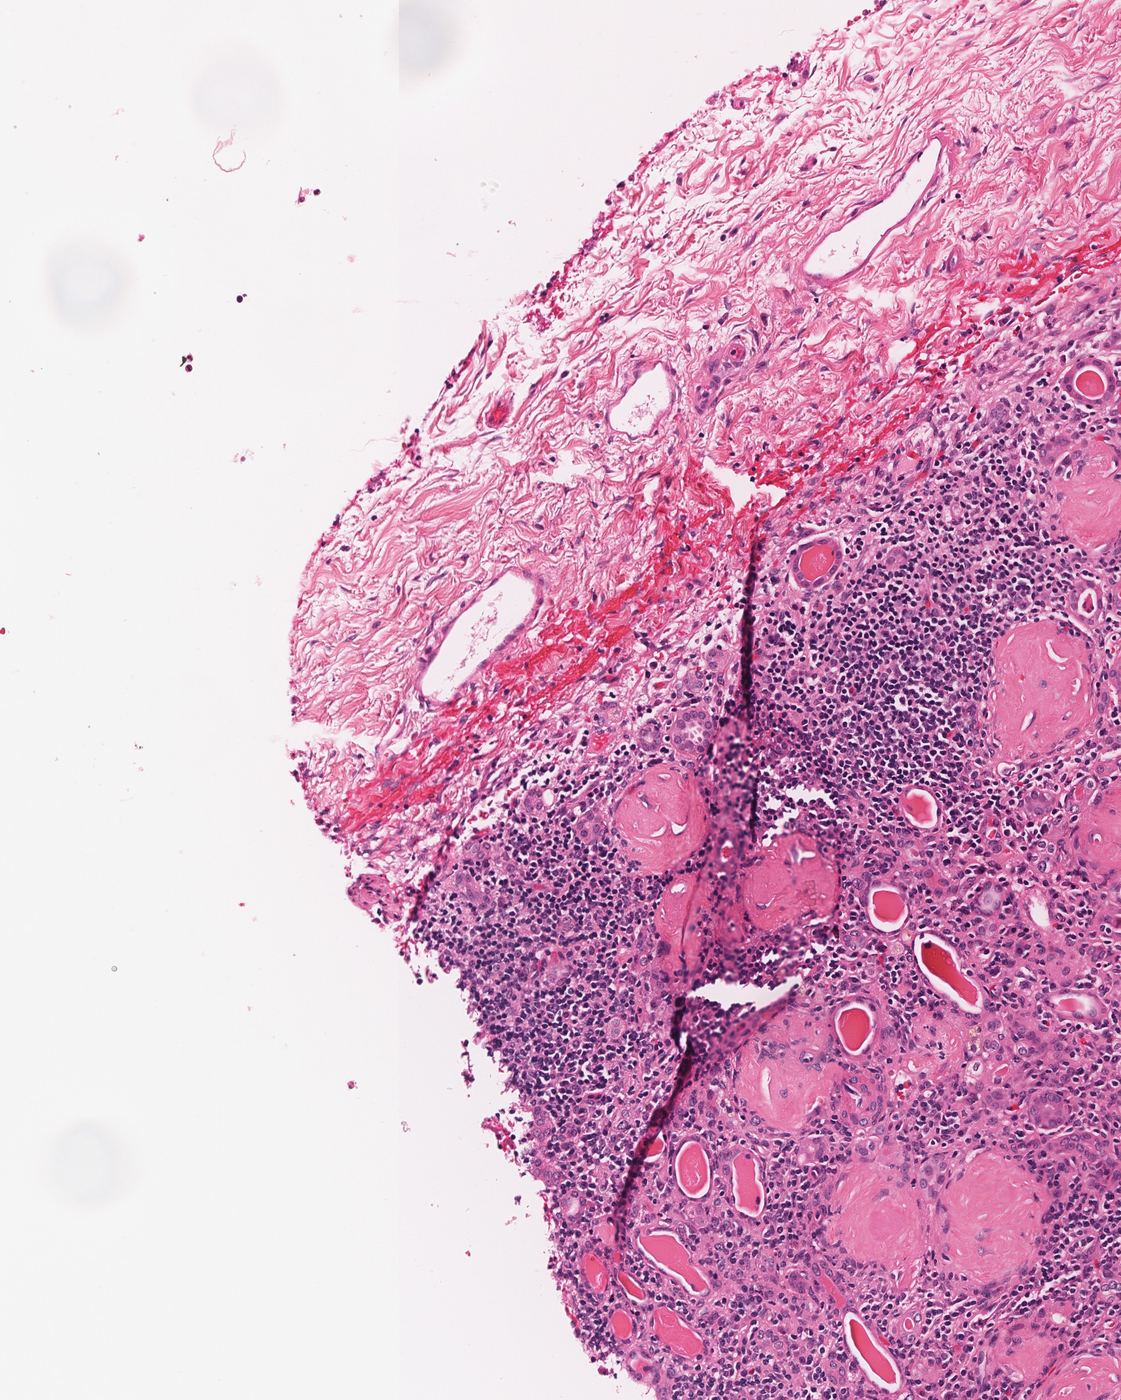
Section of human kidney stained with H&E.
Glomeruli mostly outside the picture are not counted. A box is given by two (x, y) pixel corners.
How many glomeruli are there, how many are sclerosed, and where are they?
9 glomeruli, all sclerosed.
Sclerosed:
- (605, 768)-(710, 880)
- (732, 1013)-(832, 1129)
- (744, 838)-(849, 933)
- (828, 1161)-(927, 1282)
- (937, 1151)-(1054, 1279)
- (976, 619)-(1109, 767)
- (1043, 1356)-(1120, 1399) (cut by the edge)
- (1048, 446)-(1120, 559) (cut by the edge)
- (1065, 786)-(1120, 883) (cut by the edge)